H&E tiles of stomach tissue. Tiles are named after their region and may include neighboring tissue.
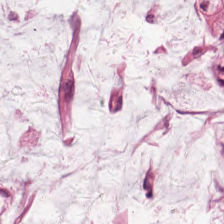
Tissue class: mucus.
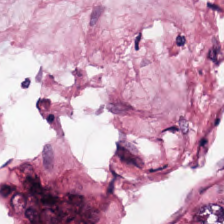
Tissue class: mucus.
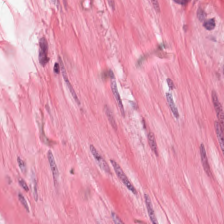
Tissue class: muscle.
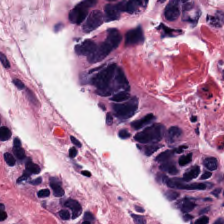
Tissue class: tumor epithelium.
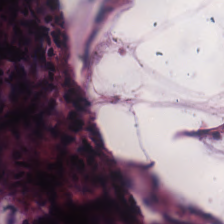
Tissue class: adipose tissue.
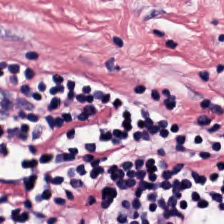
Tissue class: lymphocyte aggregate.